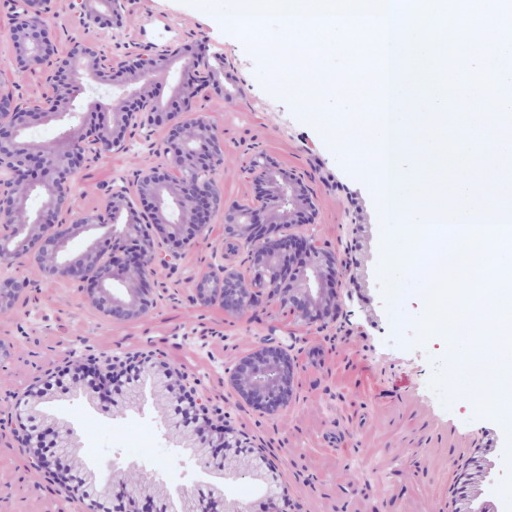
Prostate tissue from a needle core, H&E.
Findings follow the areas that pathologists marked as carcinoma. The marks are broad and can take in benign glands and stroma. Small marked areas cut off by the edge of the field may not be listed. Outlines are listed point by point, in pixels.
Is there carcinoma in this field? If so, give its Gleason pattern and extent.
Yes: adenocarcinoma of the prostate, Gleason pattern 3.
Pattern 3 in about 50% of the tissue.
Pattern 3:
0,0 0,368 26,349 22,372 39,364 42,323 175,323 232,364 249,412 295,416 309,397 290,347 343,314 312,184 216,124 232,98 212,87 204,34 104,75 94,56 125,31 113,0